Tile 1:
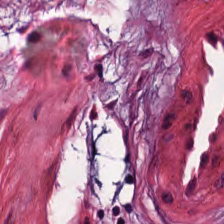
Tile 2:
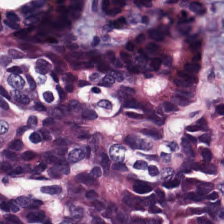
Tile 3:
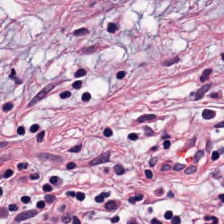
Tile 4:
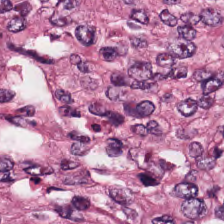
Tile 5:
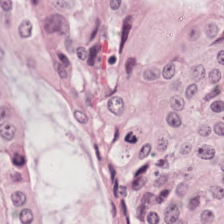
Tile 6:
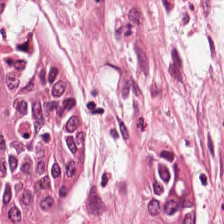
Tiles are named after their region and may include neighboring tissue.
H&E tiles of stomach tissue.
Tile 1: smooth muscle.
Tile 2: tumor epithelium.
Tile 3: stroma.
Tile 4: tumor epithelium.
Tile 5: tumor epithelium.
Tile 6: tumor epithelium.